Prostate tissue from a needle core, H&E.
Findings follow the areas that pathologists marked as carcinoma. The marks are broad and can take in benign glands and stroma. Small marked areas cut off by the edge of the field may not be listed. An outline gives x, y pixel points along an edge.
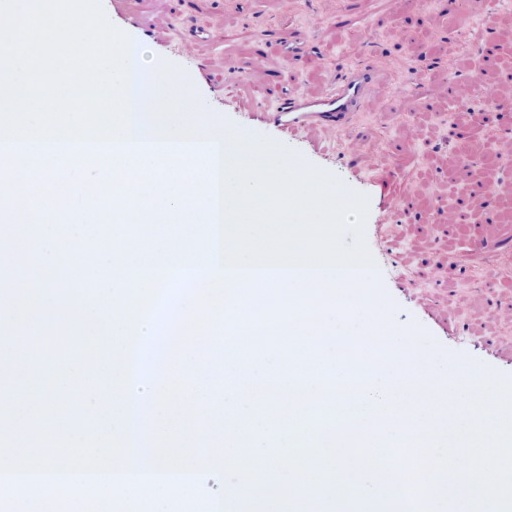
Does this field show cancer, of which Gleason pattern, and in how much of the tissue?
No carcinoma. Benign prostate.